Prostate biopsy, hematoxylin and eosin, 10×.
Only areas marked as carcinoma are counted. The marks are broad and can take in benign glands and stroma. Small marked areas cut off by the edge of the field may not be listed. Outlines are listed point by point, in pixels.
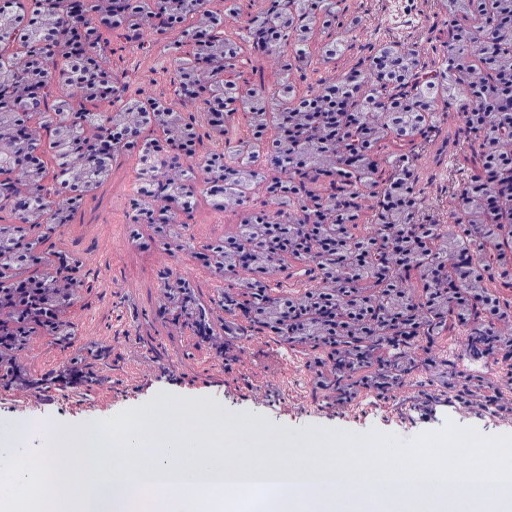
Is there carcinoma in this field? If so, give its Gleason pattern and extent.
Yes: adenocarcinoma, Gleason pattern 5.
Pattern 5 in nearly all of the tissue.
Pattern 5:
(0, 0) (0, 404) (78, 404) (189, 352) (311, 417) (511, 417) (511, 0)